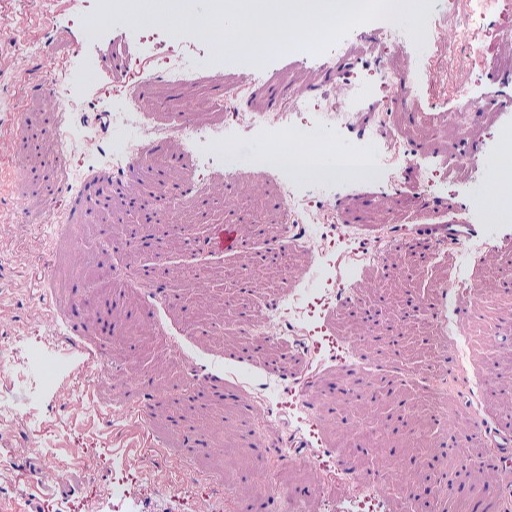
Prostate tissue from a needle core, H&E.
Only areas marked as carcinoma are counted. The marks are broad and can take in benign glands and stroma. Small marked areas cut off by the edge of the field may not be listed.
No carcinoma. Benign prostate.